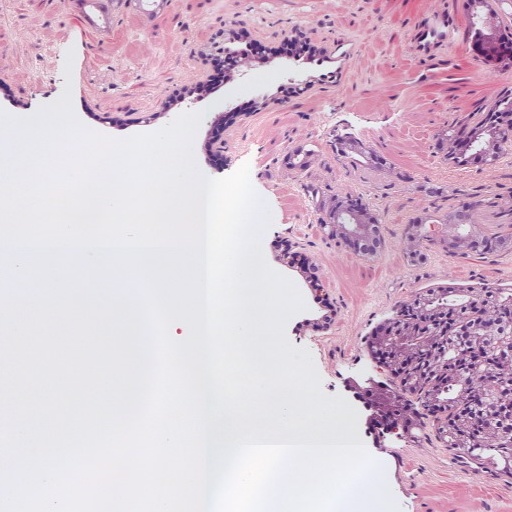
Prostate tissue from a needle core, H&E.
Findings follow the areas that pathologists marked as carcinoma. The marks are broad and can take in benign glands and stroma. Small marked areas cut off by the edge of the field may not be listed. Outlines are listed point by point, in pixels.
Adenocarcinoma, Gleason pattern 4 in about 35% and pattern 3 in under 5% of the tissue.
Cribriform glands are present.
Pattern 4:
511,81 473,111 455,116 433,135 430,148 441,160 437,180 424,170 402,164 360,130 341,128 324,140 329,178 323,184 315,184 304,173 322,153 322,143 310,139 289,145 277,161 277,170 295,183 310,232 320,247 378,263 382,257 382,228 376,209 362,197 333,185 342,164 375,174 424,203 461,204 443,205 431,213 405,217 397,228 395,244 409,271 424,265 425,242 453,267 488,265 505,257 511,248 510,191 501,186 450,184 447,173 455,168 470,176 488,174 503,159 511,157
421,285 364,336 385,381 360,389 345,379 345,388 365,406 363,424 379,450 395,429 409,443 434,432 454,455 511,482 511,284
Pattern 3:
73,0 85,25 92,31 93,35 108,44 116,46 118,36 113,19 116,14 136,11 141,12 147,19 157,22 168,5 168,0 131,0 125,5 114,9 105,0
465,0 463,41 474,63 489,72 510,71 511,0